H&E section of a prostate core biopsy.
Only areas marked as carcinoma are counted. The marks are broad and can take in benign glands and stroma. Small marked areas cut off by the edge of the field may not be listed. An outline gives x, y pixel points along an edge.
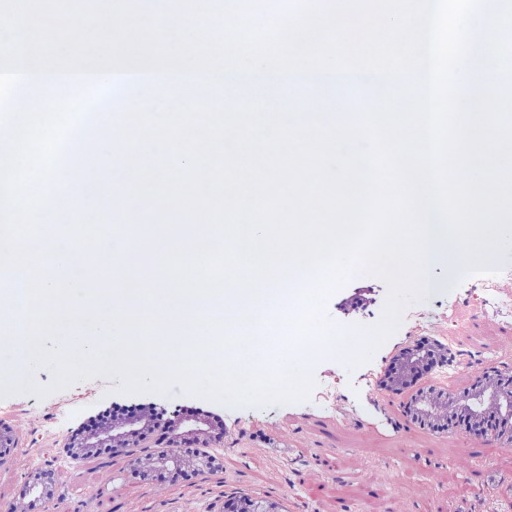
Adenocarcinoma of the prostate, Gleason pattern 3 in about 45% of the tissue.
Pattern 3:
0,420 0,511 103,511 110,505 56,505 52,495 85,475 132,468 149,493 163,500 187,500 198,511 286,511 283,505 227,479 236,450 233,426 214,409 153,399 104,402 62,430 55,451 28,461 20,470 15,452 22,445 21,428
386,360 382,400 395,406 412,432 511,447 511,363 483,360 438,334 406,341